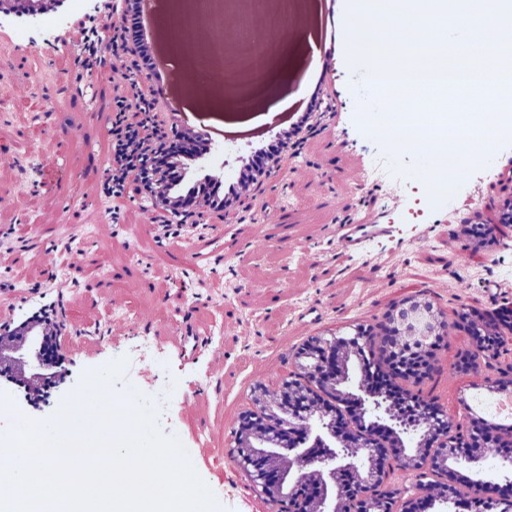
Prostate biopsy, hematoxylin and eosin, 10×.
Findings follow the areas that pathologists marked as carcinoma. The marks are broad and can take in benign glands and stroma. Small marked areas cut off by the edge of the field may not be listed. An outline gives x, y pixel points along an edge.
Benign prostatic tissue; no carcinoma.